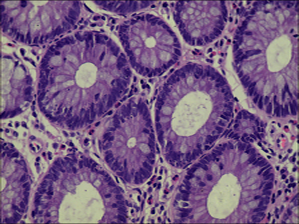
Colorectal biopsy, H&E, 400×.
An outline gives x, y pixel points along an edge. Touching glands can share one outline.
This is low-grade dysplasia (intraepithelial neoplasia).
Glands:
0,0 0,27 16,40 29,43 49,41 70,29 79,14 77,0
0,55 0,118 6,118 26,109 31,101 31,80 24,67 11,56
0,142 0,223 16,223 27,204 28,174 15,148
35,195 36,223 124,223 126,217 124,200 110,176 85,157 59,157
104,35 76,32 46,52 38,106 51,120 70,128 89,123 123,92 131,74 123,54
94,0 110,11 128,11 145,7 152,2 152,0
140,100 123,105 103,135 105,160 130,183 143,182 150,175 155,156 154,133
143,15 125,21 120,26 120,38 136,71 152,76 176,60 180,54 179,44 172,30 160,19
196,63 177,70 157,97 158,138 176,167 207,149 231,113 231,95 222,77
178,0 174,18 189,43 203,45 220,32 226,18 223,0
265,122 244,110 239,112 229,135 237,141 220,146 184,177 174,201 174,223 258,222 273,176 268,162 249,143 263,136
255,0 236,31 238,75 259,108 276,116 295,114 298,0
298,193 291,200 291,205 284,215 282,223 298,223